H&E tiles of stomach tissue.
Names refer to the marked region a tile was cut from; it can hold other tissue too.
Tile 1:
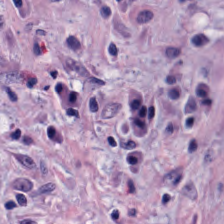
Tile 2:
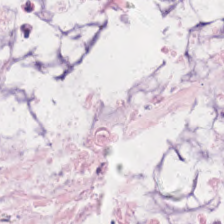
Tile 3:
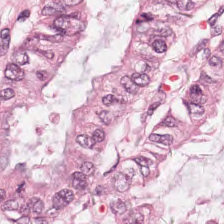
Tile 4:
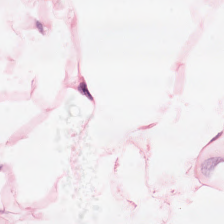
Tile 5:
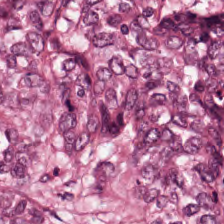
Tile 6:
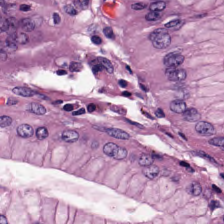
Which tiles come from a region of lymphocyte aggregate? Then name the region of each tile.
None of them.
Tile 1: stroma.
Tile 2: mucus.
Tile 3: tumor epithelium.
Tile 4: adipose tissue.
Tile 5: tumor epithelium.
Tile 6: normal mucosa.